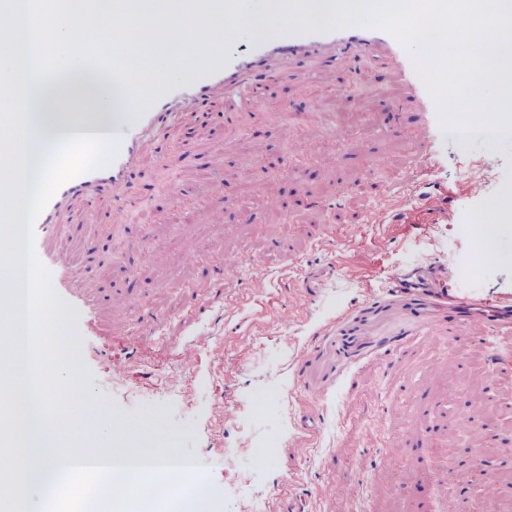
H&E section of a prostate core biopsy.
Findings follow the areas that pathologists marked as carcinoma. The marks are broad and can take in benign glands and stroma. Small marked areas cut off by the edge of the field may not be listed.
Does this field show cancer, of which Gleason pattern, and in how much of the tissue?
No carcinoma. Benign prostate.